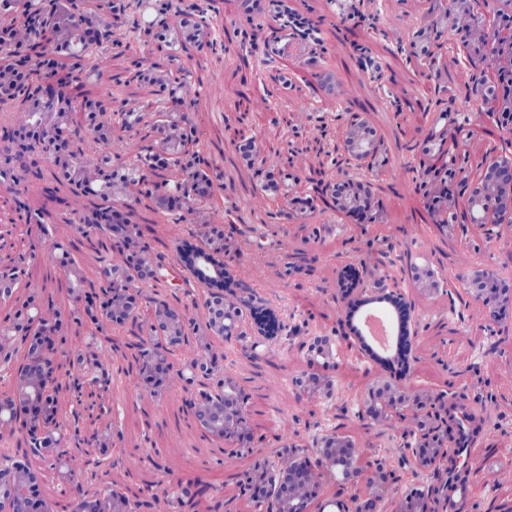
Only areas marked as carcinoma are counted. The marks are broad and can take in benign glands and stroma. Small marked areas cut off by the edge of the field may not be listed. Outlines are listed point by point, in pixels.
Prostate needle biopsy, H&E, 10×.
Prostatic adenocarcinoma, Gleason pattern 4 in nearly all of the tissue.
Pattern 4:
0,0 0,511 511,511 511,0